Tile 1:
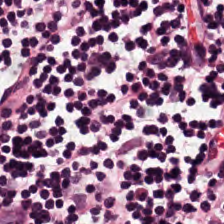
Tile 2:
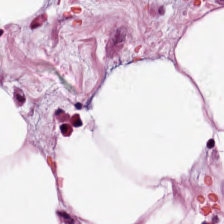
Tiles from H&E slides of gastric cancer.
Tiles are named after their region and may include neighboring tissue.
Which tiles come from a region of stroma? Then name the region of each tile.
None of them.
Tile 1: lymphocyte aggregate.
Tile 2: adipose tissue.